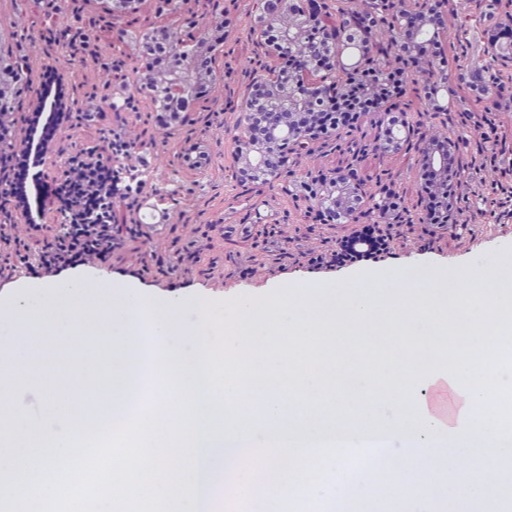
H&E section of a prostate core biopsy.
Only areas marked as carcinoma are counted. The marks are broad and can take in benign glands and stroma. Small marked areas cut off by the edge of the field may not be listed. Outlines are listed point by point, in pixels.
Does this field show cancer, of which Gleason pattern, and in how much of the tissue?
Yes: adenocarcinoma, Gleason pattern 4.
Pattern 4 in nearly all of the tissue.
Cribriform pattern: absent.
Pattern 4:
0,193 0,274 10,274 14,269 19,269 24,260 28,260 28,251 23,250 23,242 19,238 19,220 14,219 14,207 10,198 6,198 5,193
0,0 0,150 28,70 64,66 41,274 224,291 509,229 511,0